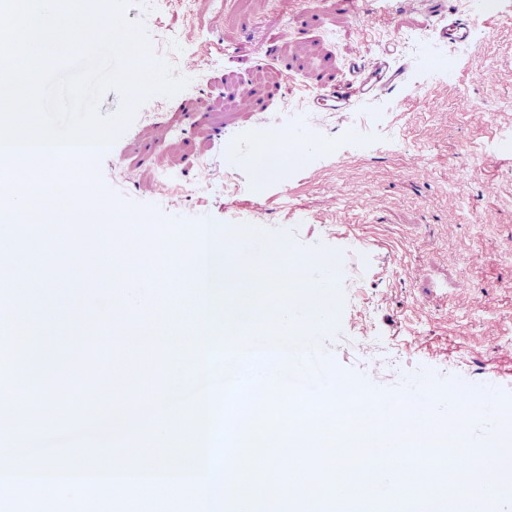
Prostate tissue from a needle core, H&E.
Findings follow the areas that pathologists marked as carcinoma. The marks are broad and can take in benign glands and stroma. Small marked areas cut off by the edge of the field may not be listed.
No carcinoma. Benign prostate.